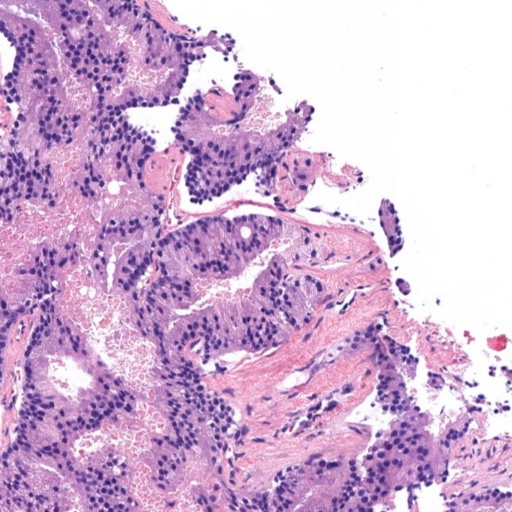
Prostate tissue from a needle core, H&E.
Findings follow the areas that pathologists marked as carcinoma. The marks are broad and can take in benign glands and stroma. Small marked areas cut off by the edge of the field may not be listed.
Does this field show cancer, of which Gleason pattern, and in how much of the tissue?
Yes: prostatic adenocarcinoma, Gleason pattern 4.
Pattern 4 in about 65% of the tissue.
Cribriform pattern: absent.